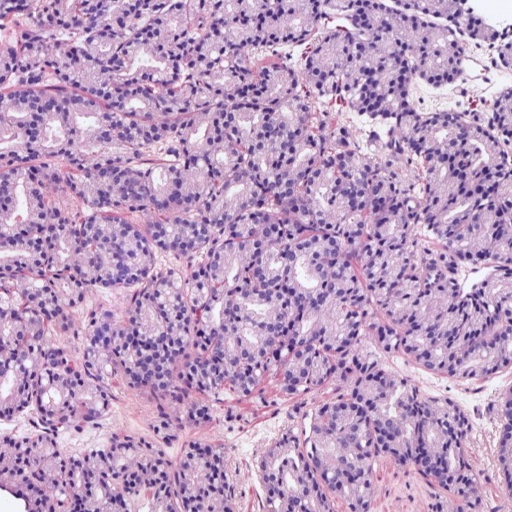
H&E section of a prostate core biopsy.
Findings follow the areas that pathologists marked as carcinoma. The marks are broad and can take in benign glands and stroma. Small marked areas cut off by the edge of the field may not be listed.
Diagnosis: adenocarcinoma of the prostate
Gleason pattern 4: nearly all of the tissue